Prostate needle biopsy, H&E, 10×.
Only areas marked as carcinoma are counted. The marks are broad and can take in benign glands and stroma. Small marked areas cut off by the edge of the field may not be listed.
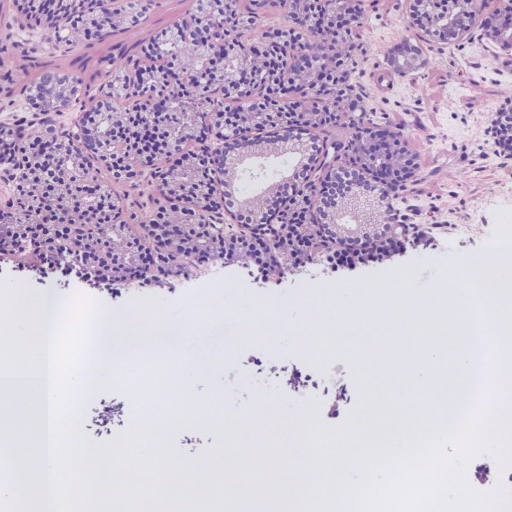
Prostatic adenocarcinoma, Gleason pattern 4 in nearly all of the tissue.
Cribriform pattern: absent.